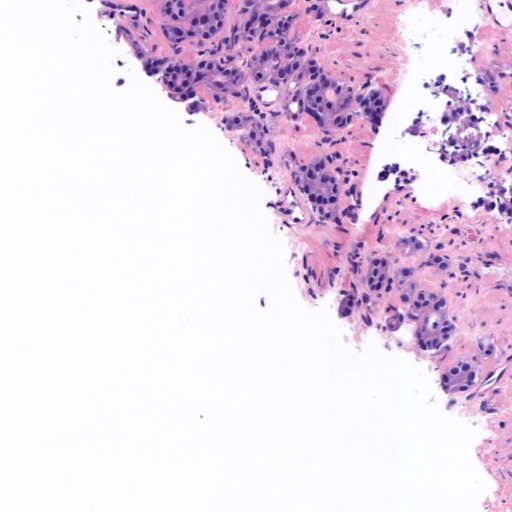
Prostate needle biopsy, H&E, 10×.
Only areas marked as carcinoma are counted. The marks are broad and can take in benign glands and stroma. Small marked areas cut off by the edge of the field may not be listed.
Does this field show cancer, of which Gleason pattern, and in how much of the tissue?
Yes: adenocarcinoma, Gleason pattern 4.
Pattern 4 in about 50% of the tissue.
Cribriform pattern: absent.